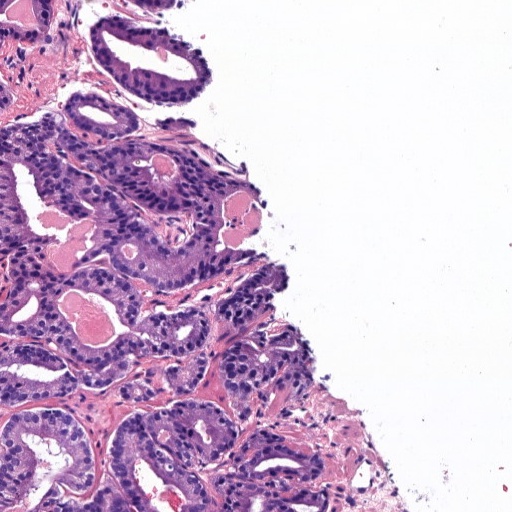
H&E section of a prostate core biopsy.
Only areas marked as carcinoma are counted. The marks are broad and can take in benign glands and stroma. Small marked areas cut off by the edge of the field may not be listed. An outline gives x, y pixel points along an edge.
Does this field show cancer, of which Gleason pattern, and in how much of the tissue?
Yes: adenocarcinoma of the prostate, Gleason patterns 4 and 3.
Pattern 4 in about 35% and pattern 3 in about 10% of the tissue.
No cribriform glands.
Pattern 4:
(46, 113) (0, 125) (0, 338) (51, 345) (86, 394) (123, 384) (148, 358) (203, 345) (205, 309) (147, 314) (138, 286) (182, 291) (251, 259) (220, 248) (220, 206) (256, 188) (151, 136) (83, 146)
Pattern 3:
(0, 424) (0, 511) (211, 510) (207, 490) (154, 444) (147, 412) (115, 434) (109, 474) (96, 472) (93, 440) (66, 408) (36, 404)